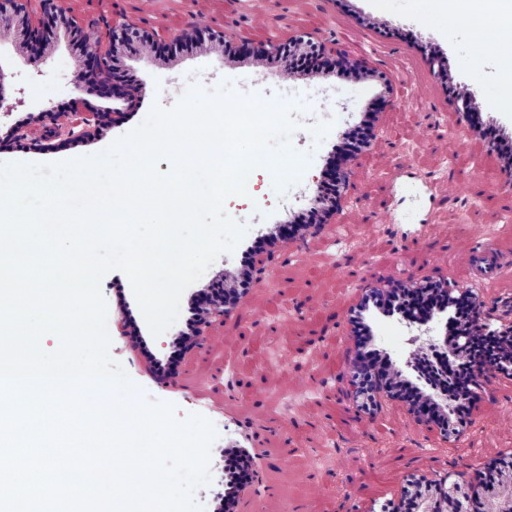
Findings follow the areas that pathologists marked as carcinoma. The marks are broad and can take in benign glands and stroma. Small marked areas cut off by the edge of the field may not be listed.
Prostate biopsy, hematoxylin and eosin, 10×.
Benign prostatic tissue; no carcinoma.